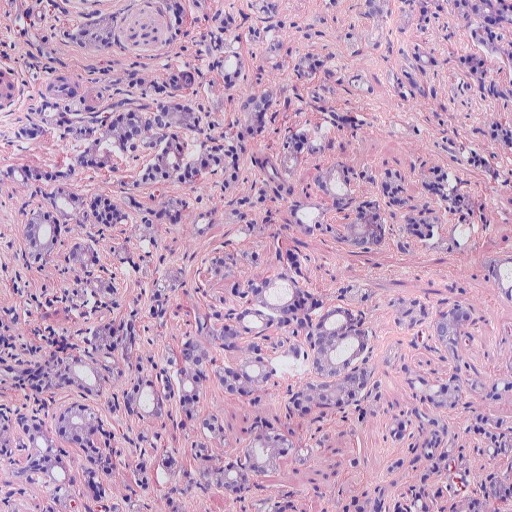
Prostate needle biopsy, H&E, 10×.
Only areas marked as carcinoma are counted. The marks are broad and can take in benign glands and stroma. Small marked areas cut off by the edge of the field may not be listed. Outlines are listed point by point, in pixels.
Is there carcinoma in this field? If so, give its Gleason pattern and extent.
Yes: prostatic adenocarcinoma, Gleason pattern 5.
Pattern 5 in nearly all of the tissue.
Pattern 5:
(511, 0) (265, 0) (282, 12) (0, 129) (0, 511) (511, 511)
(0, 0) (0, 70) (49, 76) (69, 69) (78, 60) (86, 40) (82, 21) (62, 15) (51, 0)
(178, 44) (194, 38) (210, 27) (238, 0) (176, 0) (176, 5) (184, 8) (184, 21) (178, 31)